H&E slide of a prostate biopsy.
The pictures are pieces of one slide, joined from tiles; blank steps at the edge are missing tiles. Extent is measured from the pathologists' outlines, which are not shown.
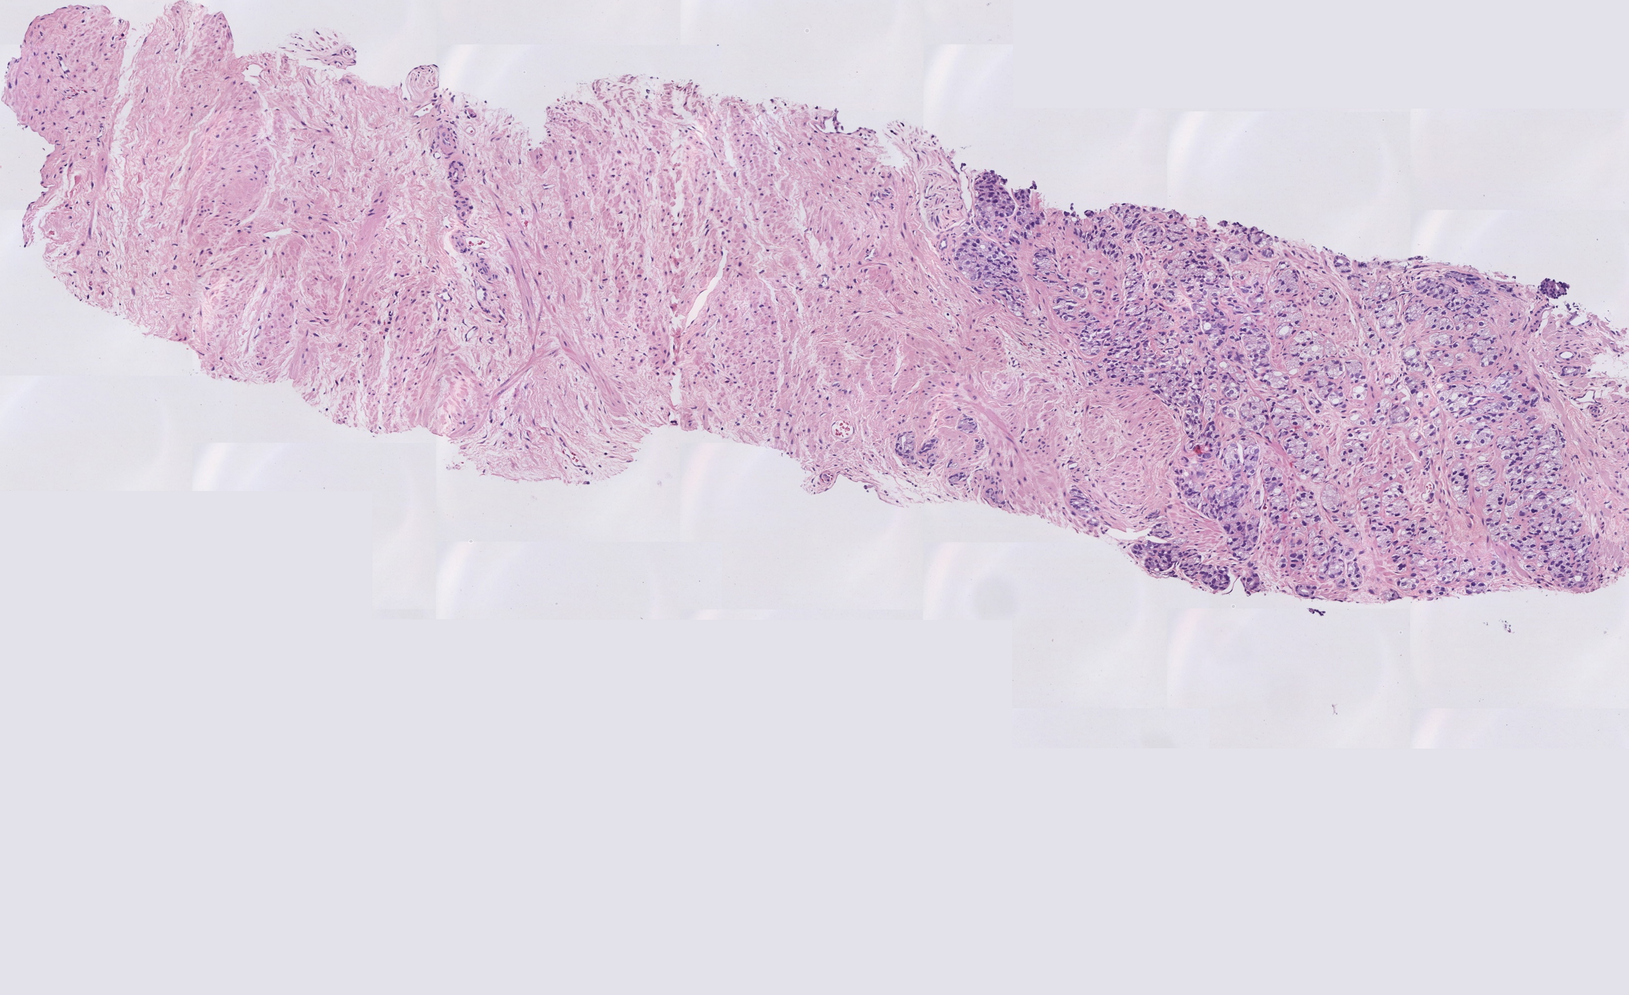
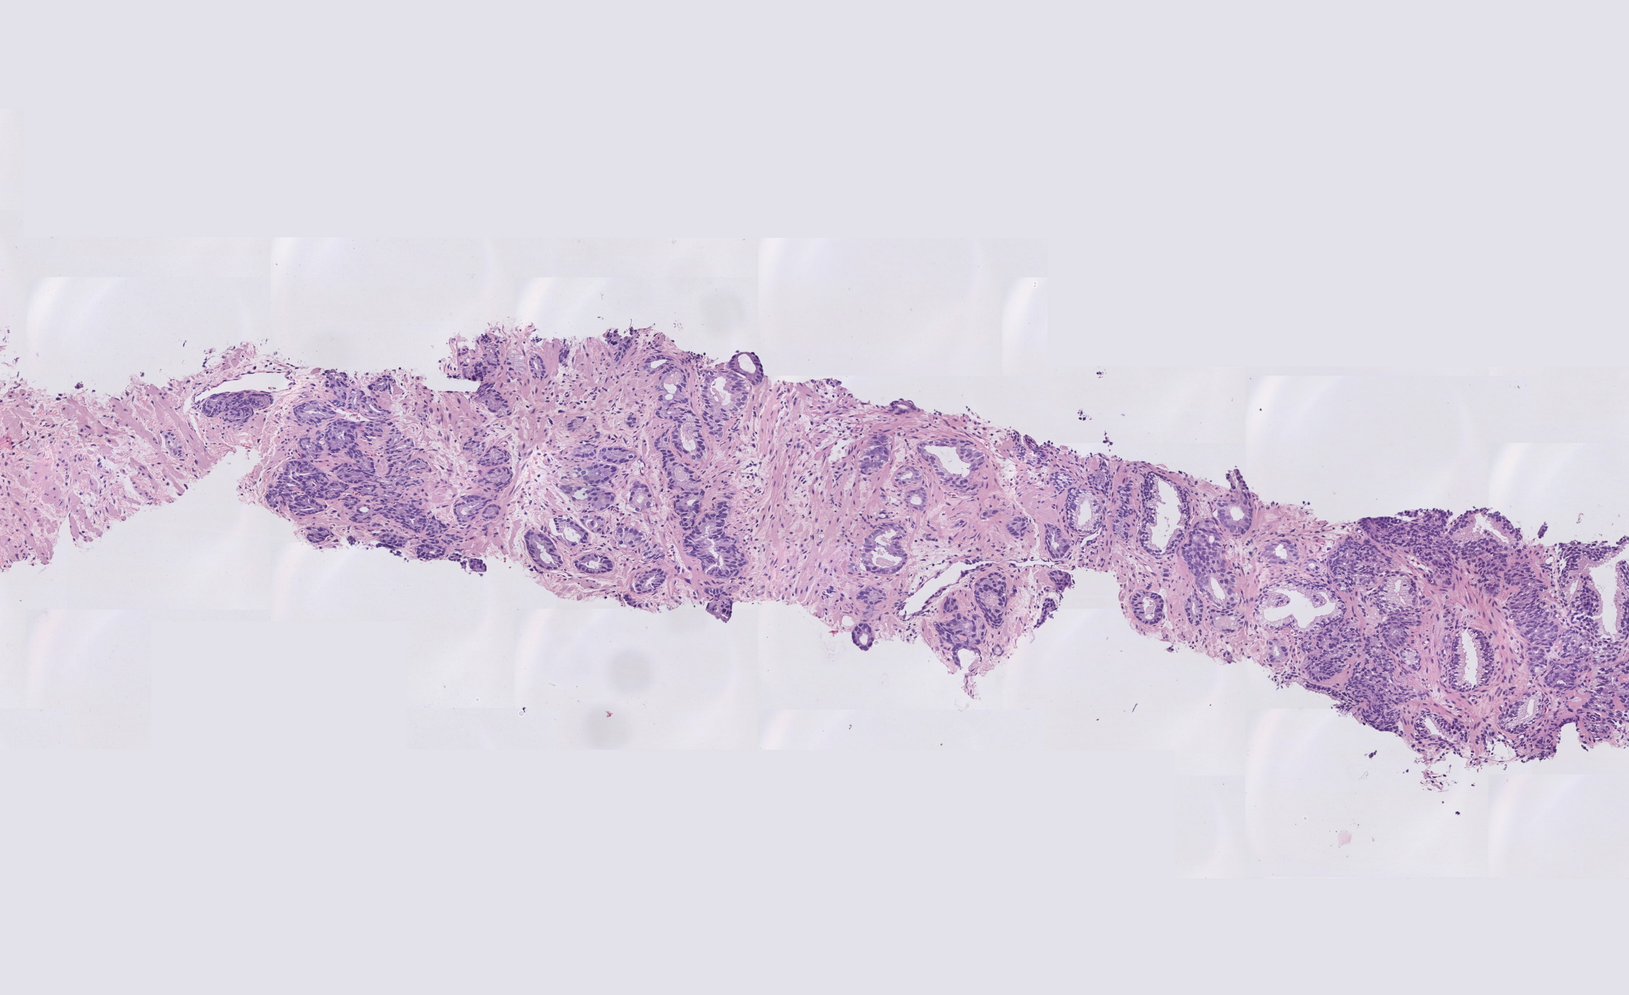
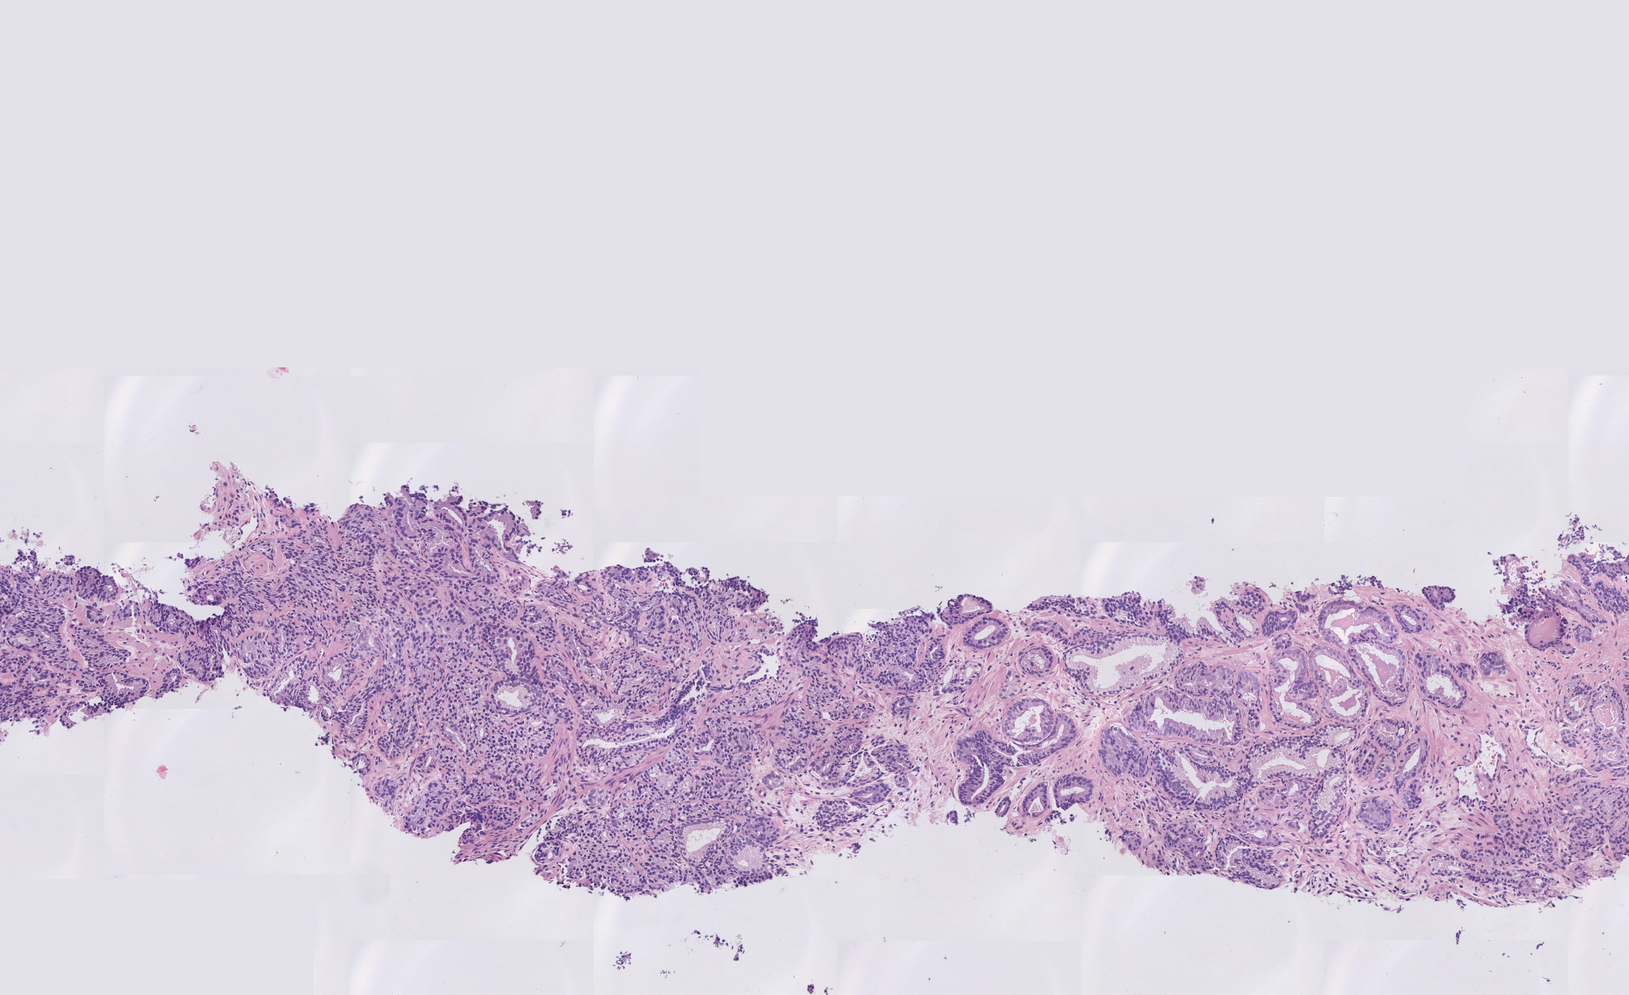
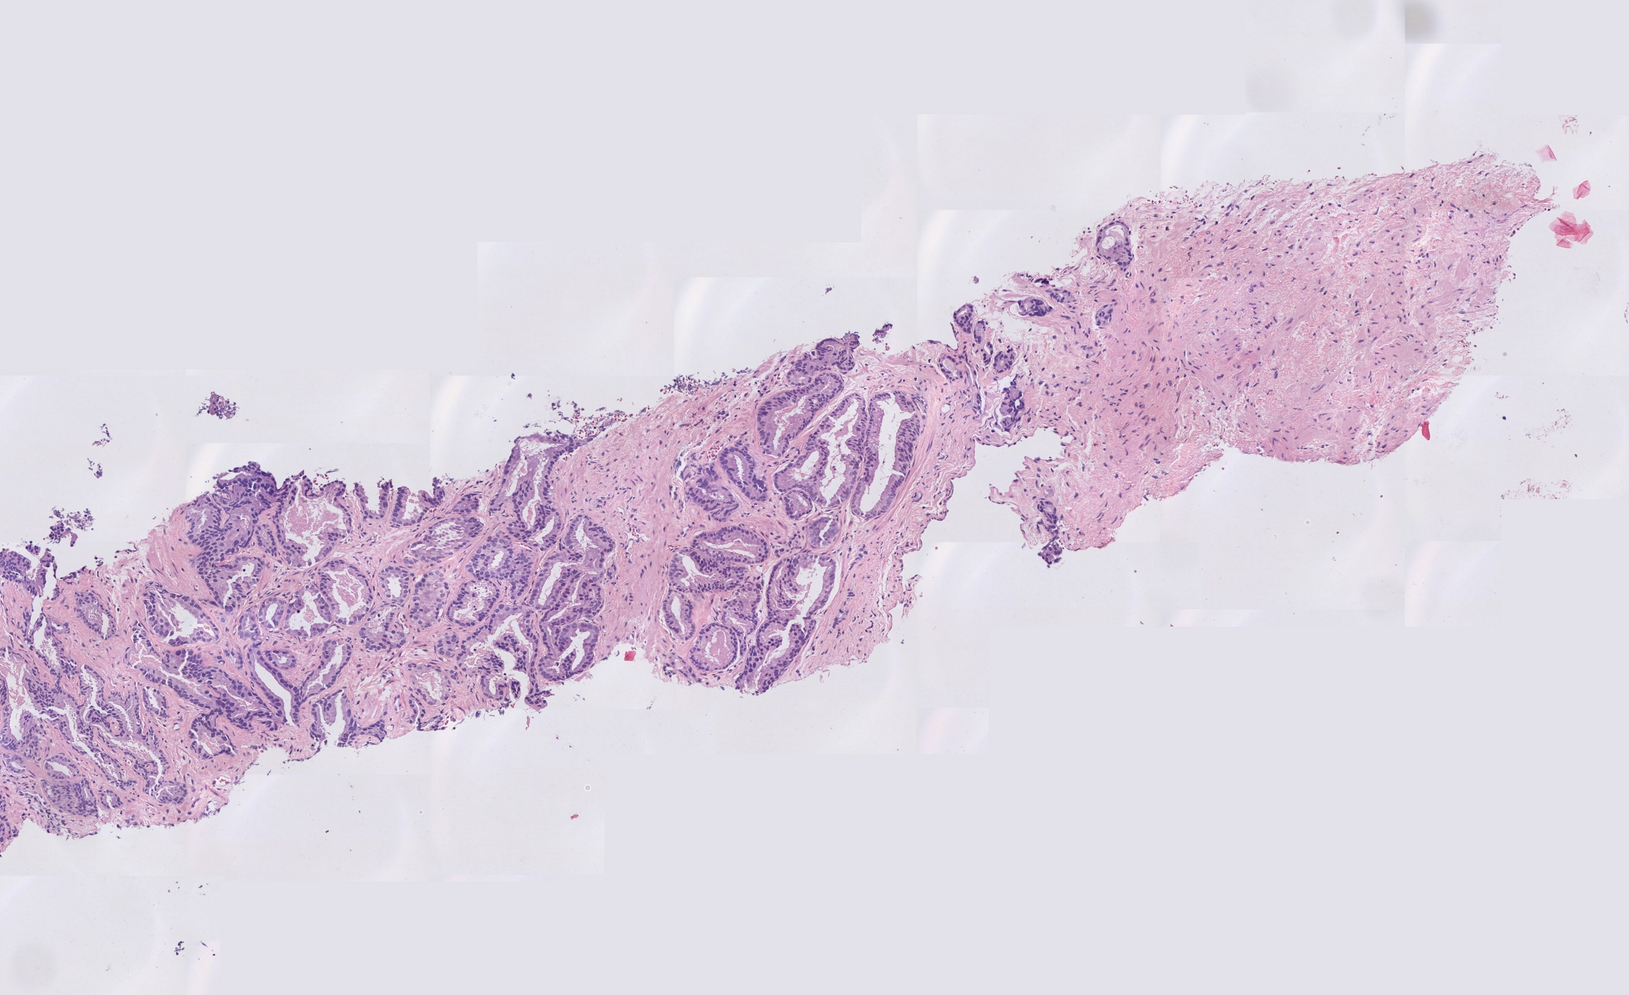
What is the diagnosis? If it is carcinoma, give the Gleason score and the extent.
Adenocarcinoma of the prostate. The tumor in these pieces is Gleason patterns 3 and 4 and involves about 55% of the tissue.
The biopsy was reported as Gleason score 3+5=8, grade group 4.